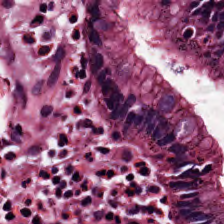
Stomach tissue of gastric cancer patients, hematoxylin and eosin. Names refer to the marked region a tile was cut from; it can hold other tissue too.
Normal gastric mucosa.
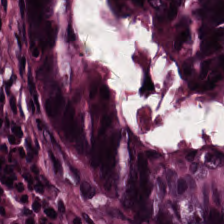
Tumor epithelium.
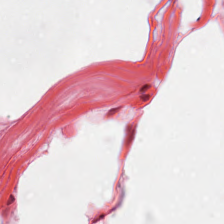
Adipose tissue.
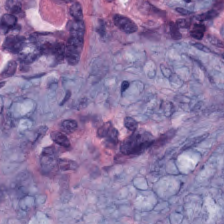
Mucin.
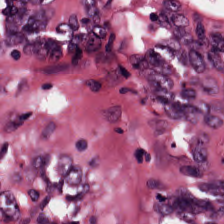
Tumor epithelium.
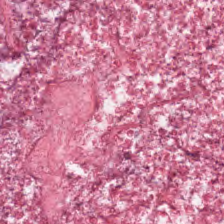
Debris.
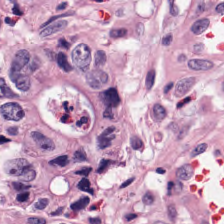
Tumor epithelium.
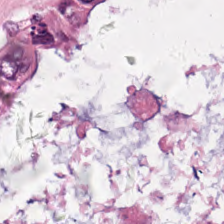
Mucin.